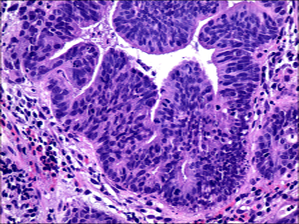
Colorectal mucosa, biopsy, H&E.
Diagnosis: adenocarcinoma.